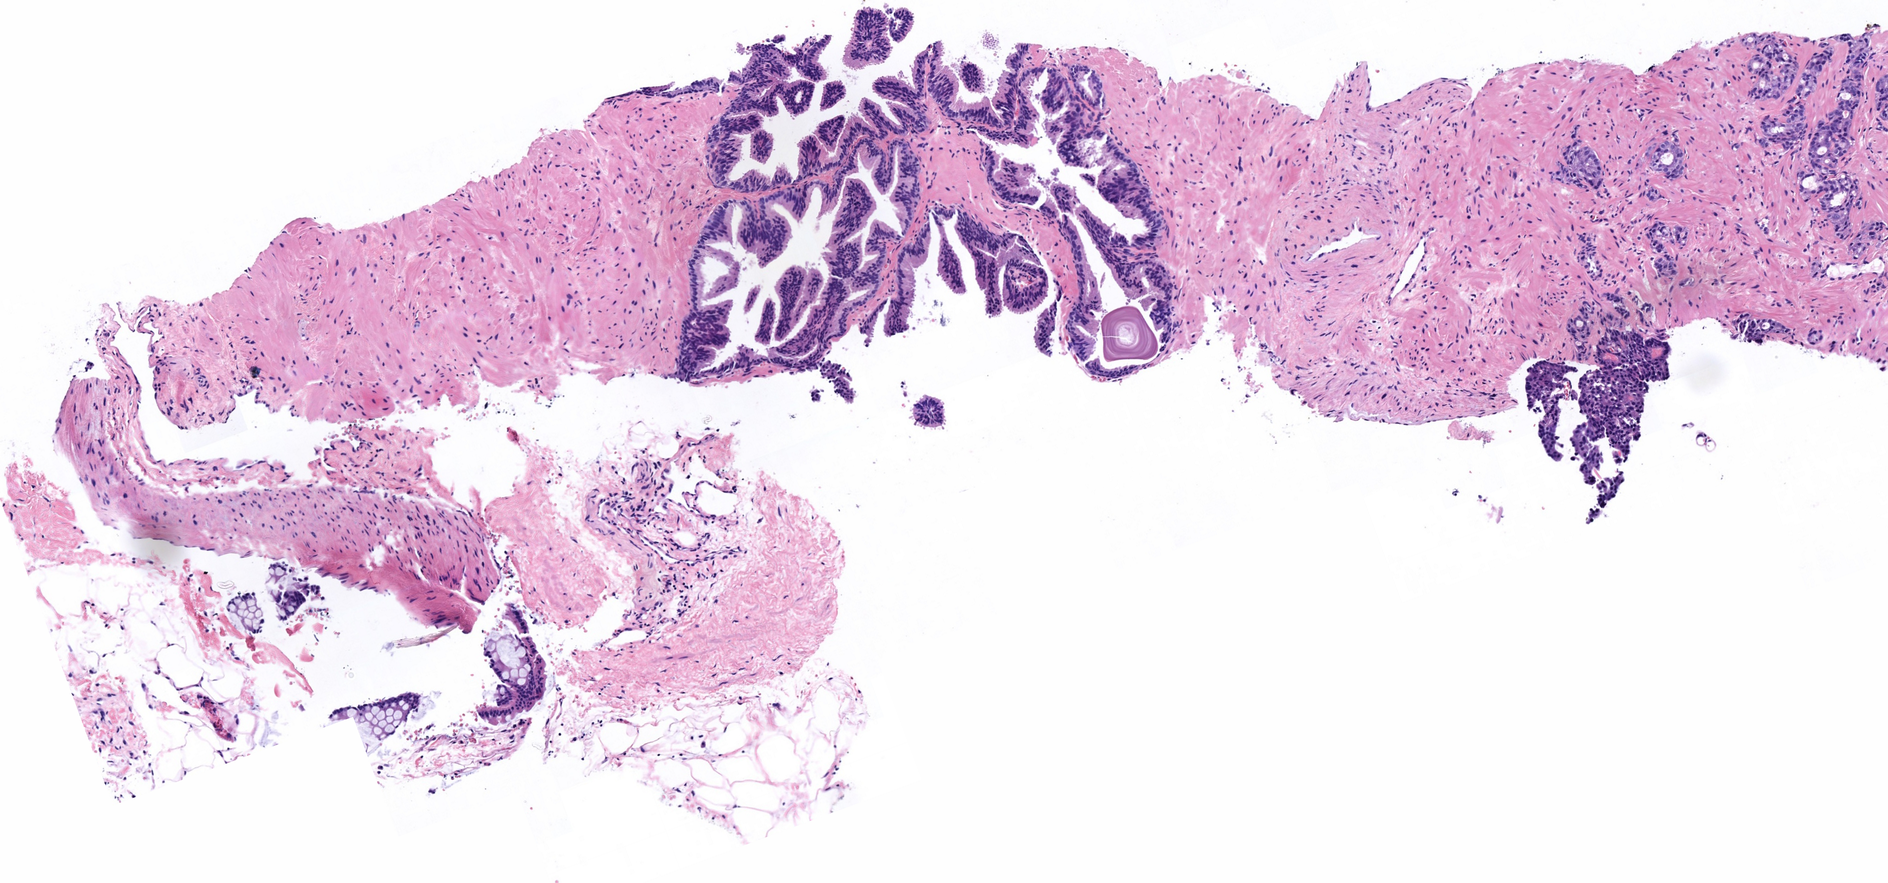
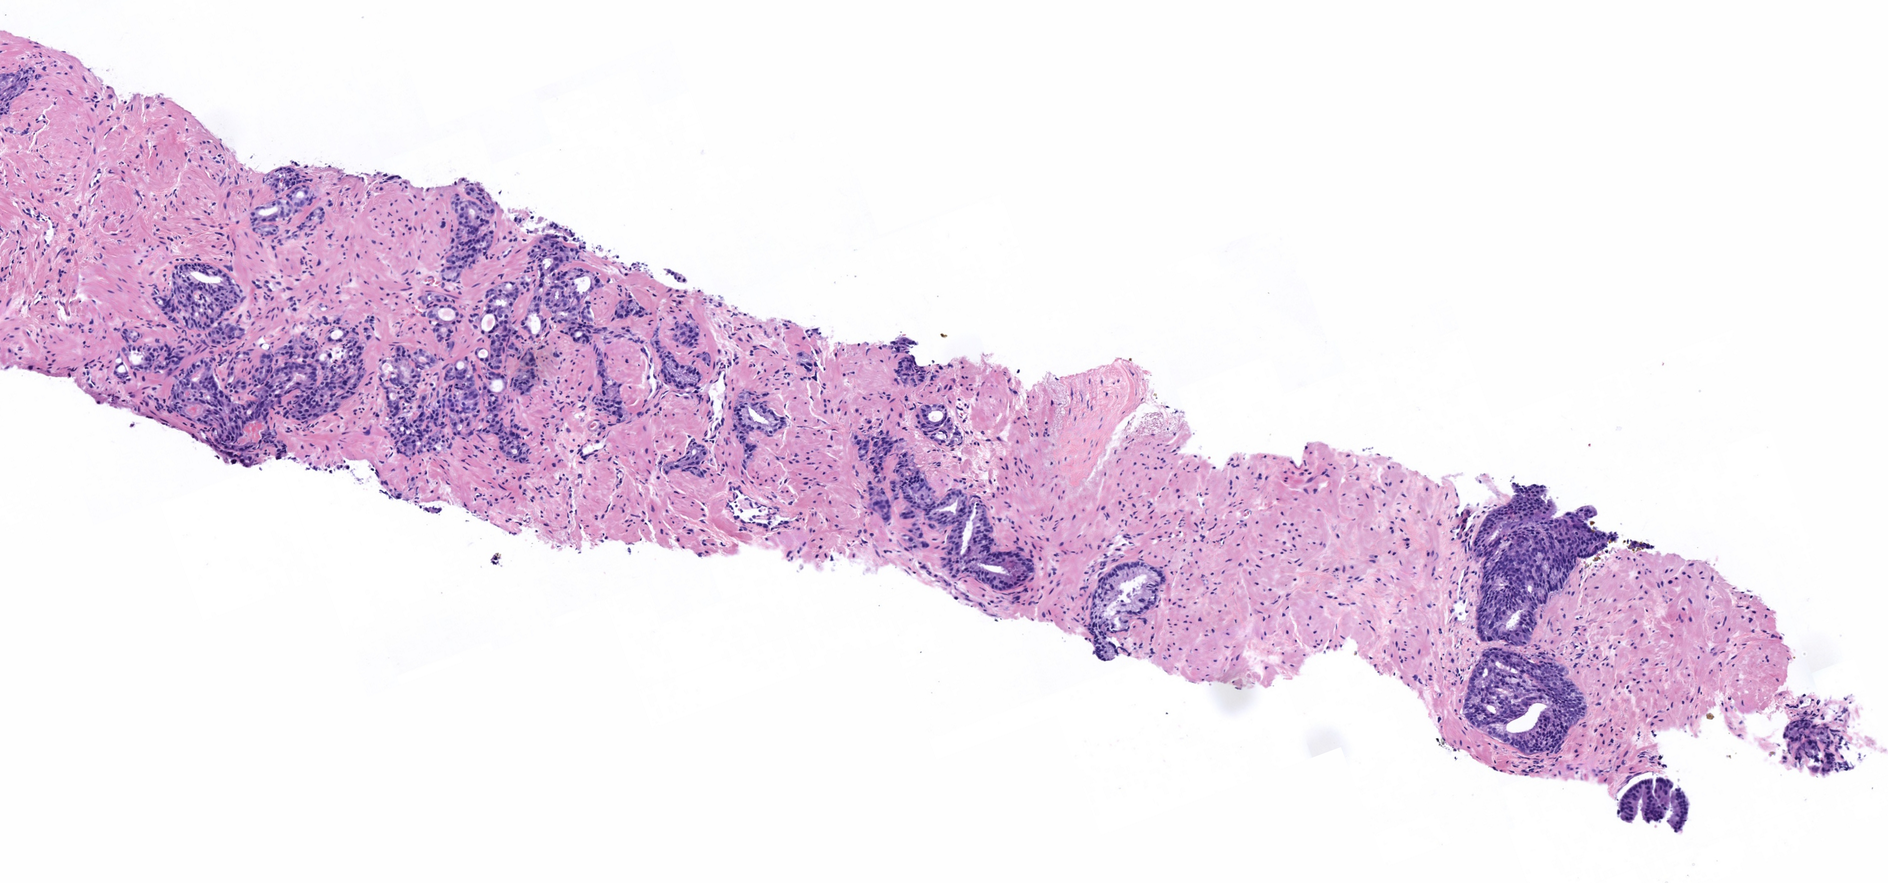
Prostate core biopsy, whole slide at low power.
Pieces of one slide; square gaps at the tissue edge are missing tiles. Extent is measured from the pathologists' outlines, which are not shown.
Adenocarcinoma of the prostate. The tumor in these pieces is Gleason pattern 4 and involves about 10% of the tissue.
The biopsy was reported as Gleason score 4+5=9, grade group 5.